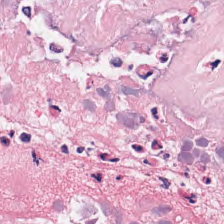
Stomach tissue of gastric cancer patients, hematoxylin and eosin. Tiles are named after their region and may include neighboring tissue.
Tissue type: debris.